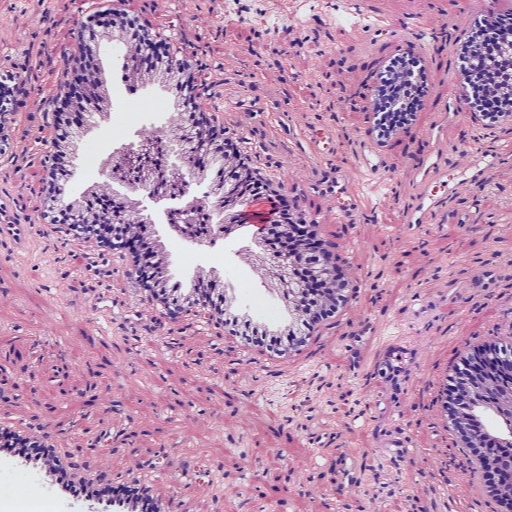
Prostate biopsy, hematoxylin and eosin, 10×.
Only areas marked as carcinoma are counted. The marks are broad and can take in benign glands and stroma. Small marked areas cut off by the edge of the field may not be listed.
No carcinoma. Benign prostate.